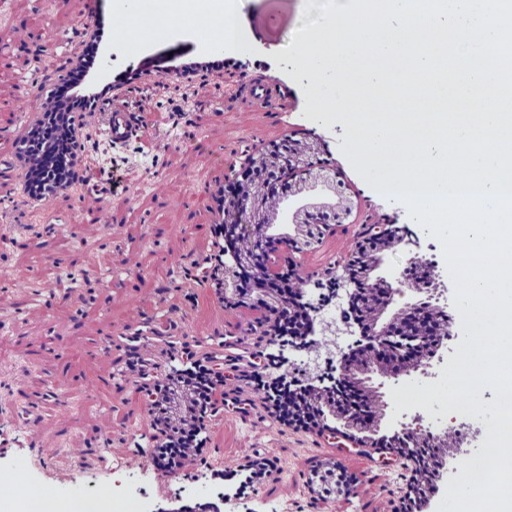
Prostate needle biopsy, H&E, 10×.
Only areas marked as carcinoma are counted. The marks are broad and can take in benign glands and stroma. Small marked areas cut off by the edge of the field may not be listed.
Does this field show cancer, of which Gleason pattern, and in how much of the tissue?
No carcinoma. Benign prostate.